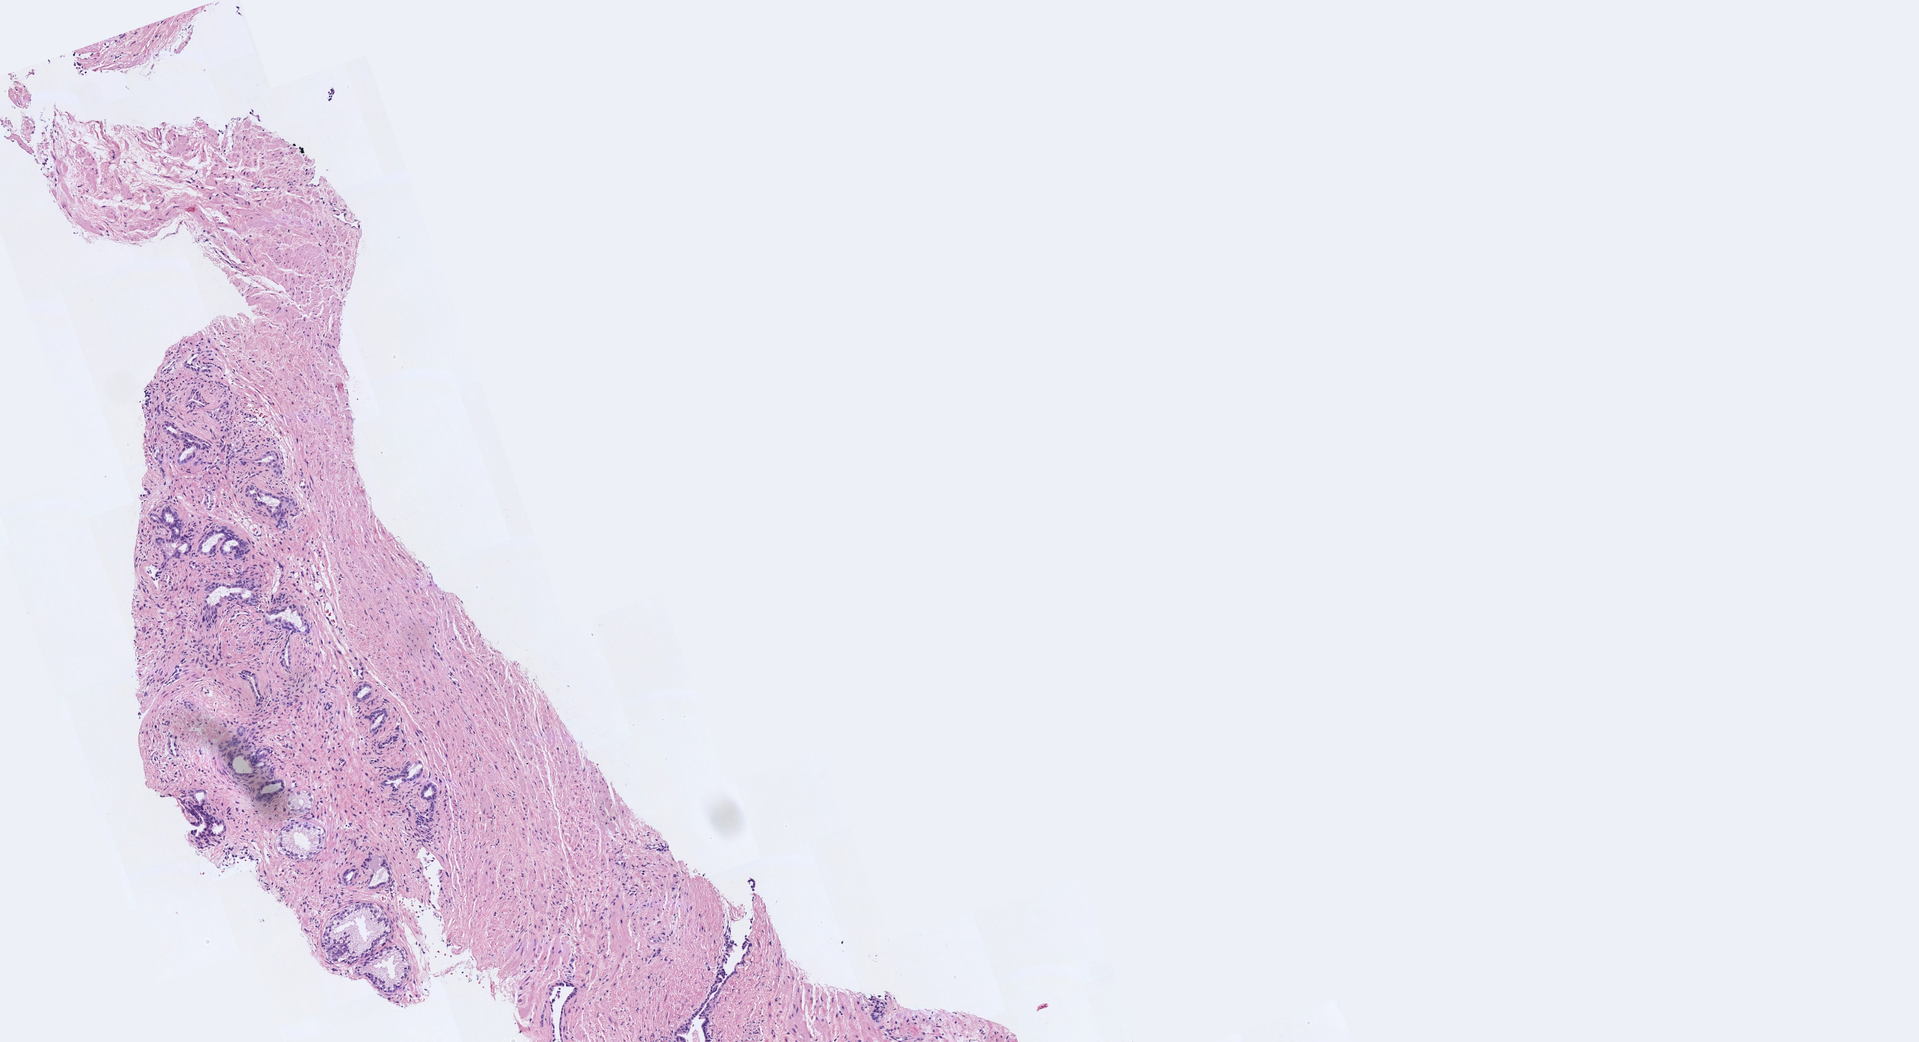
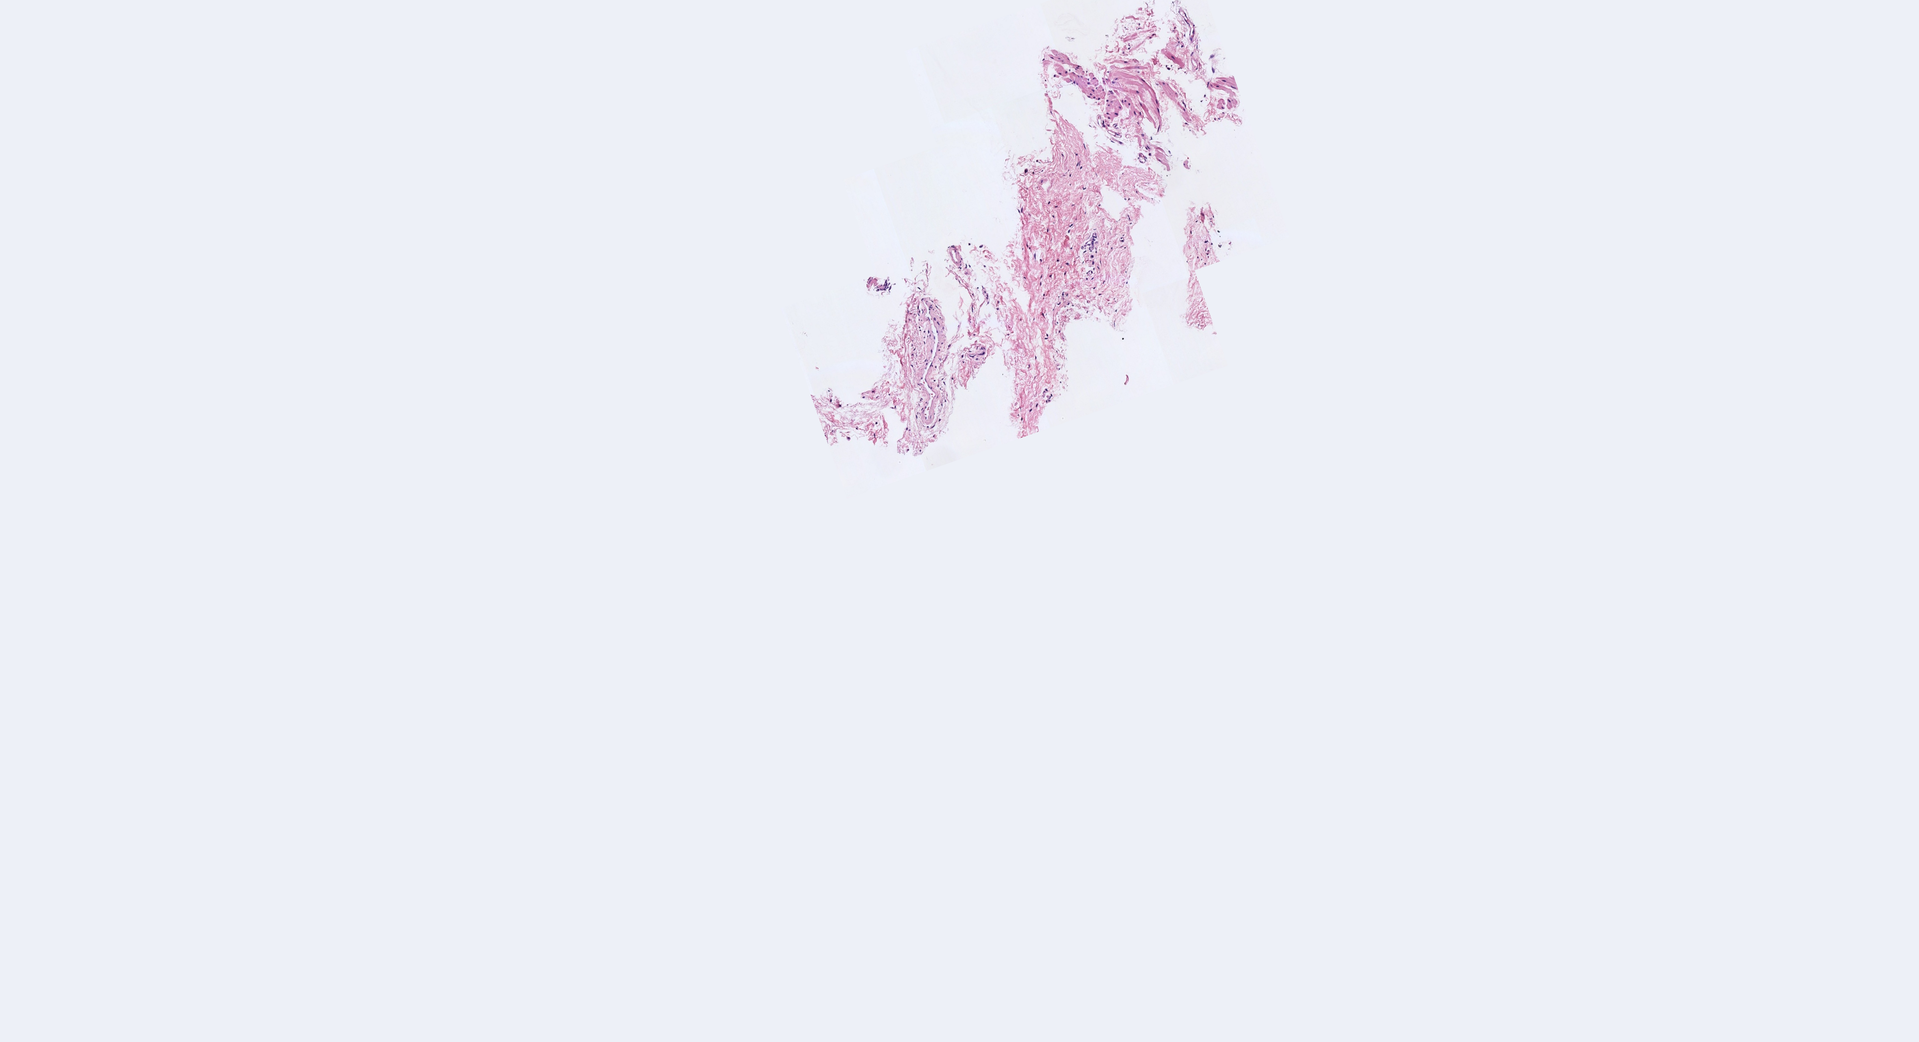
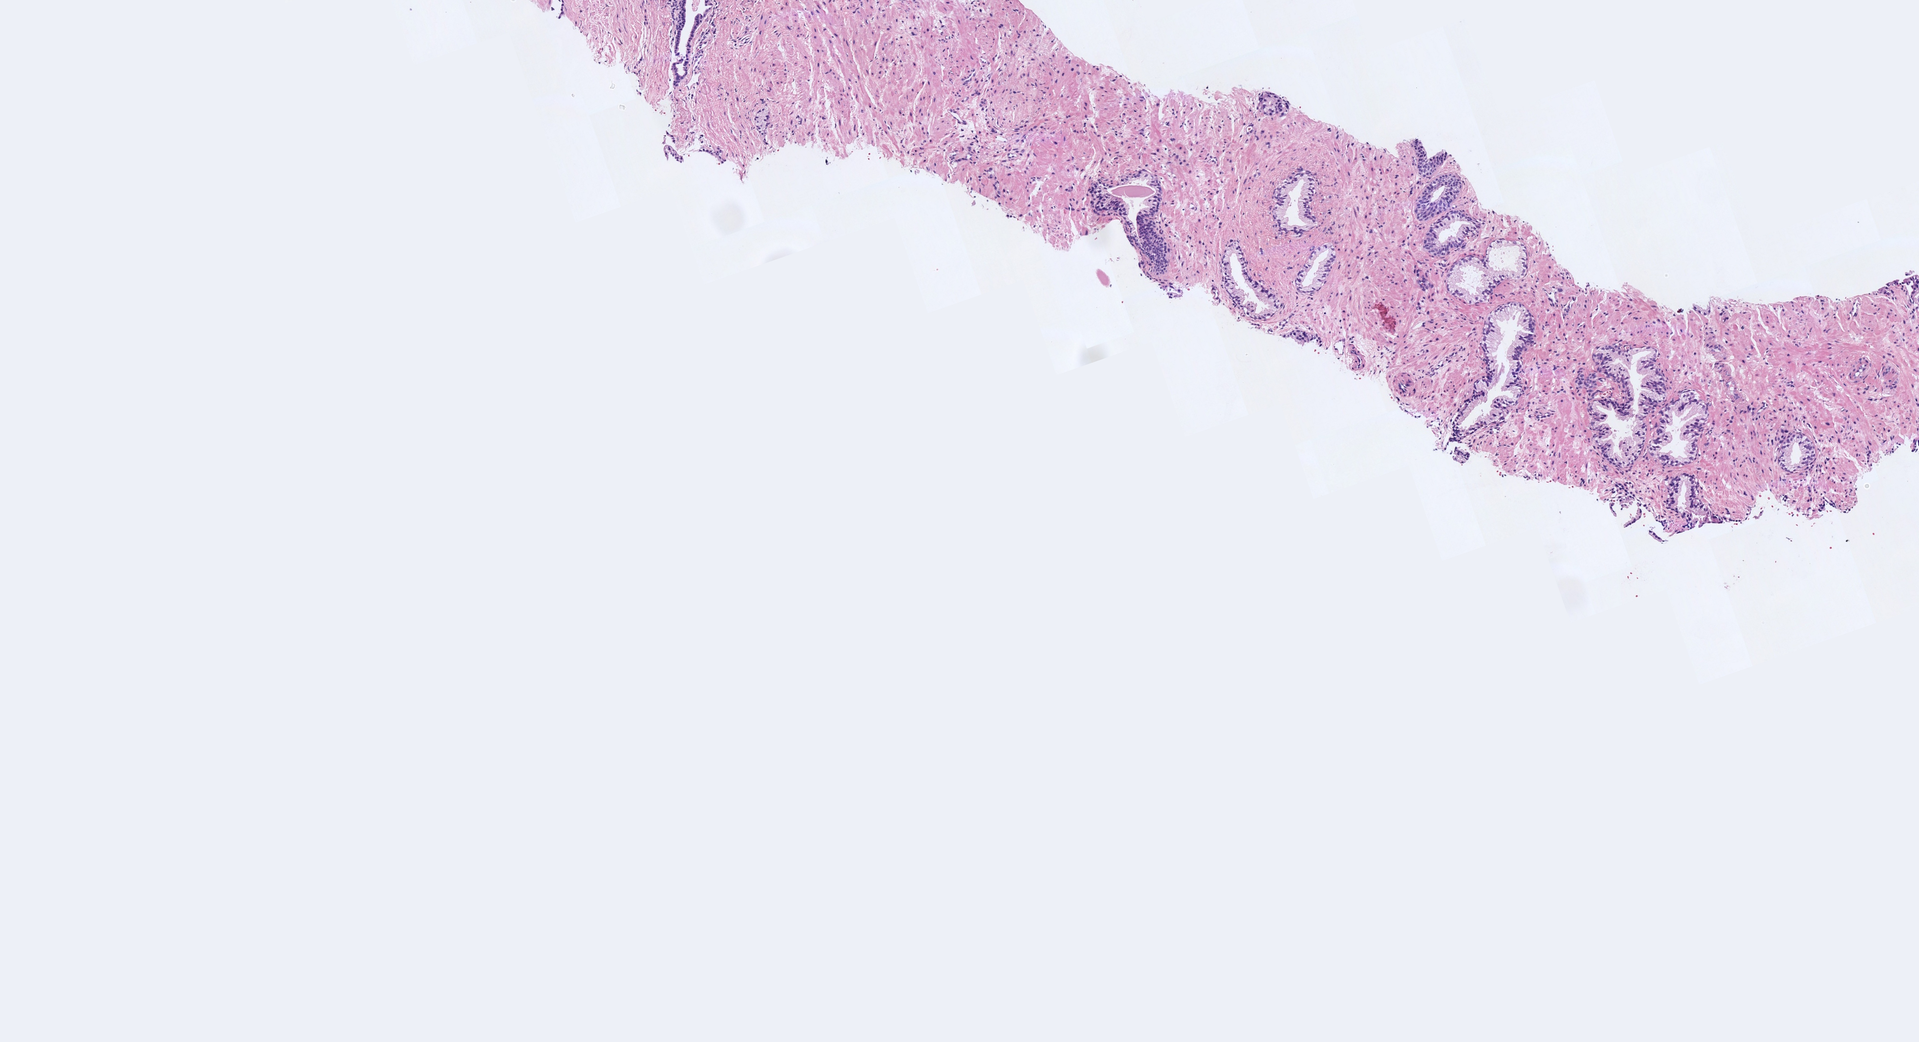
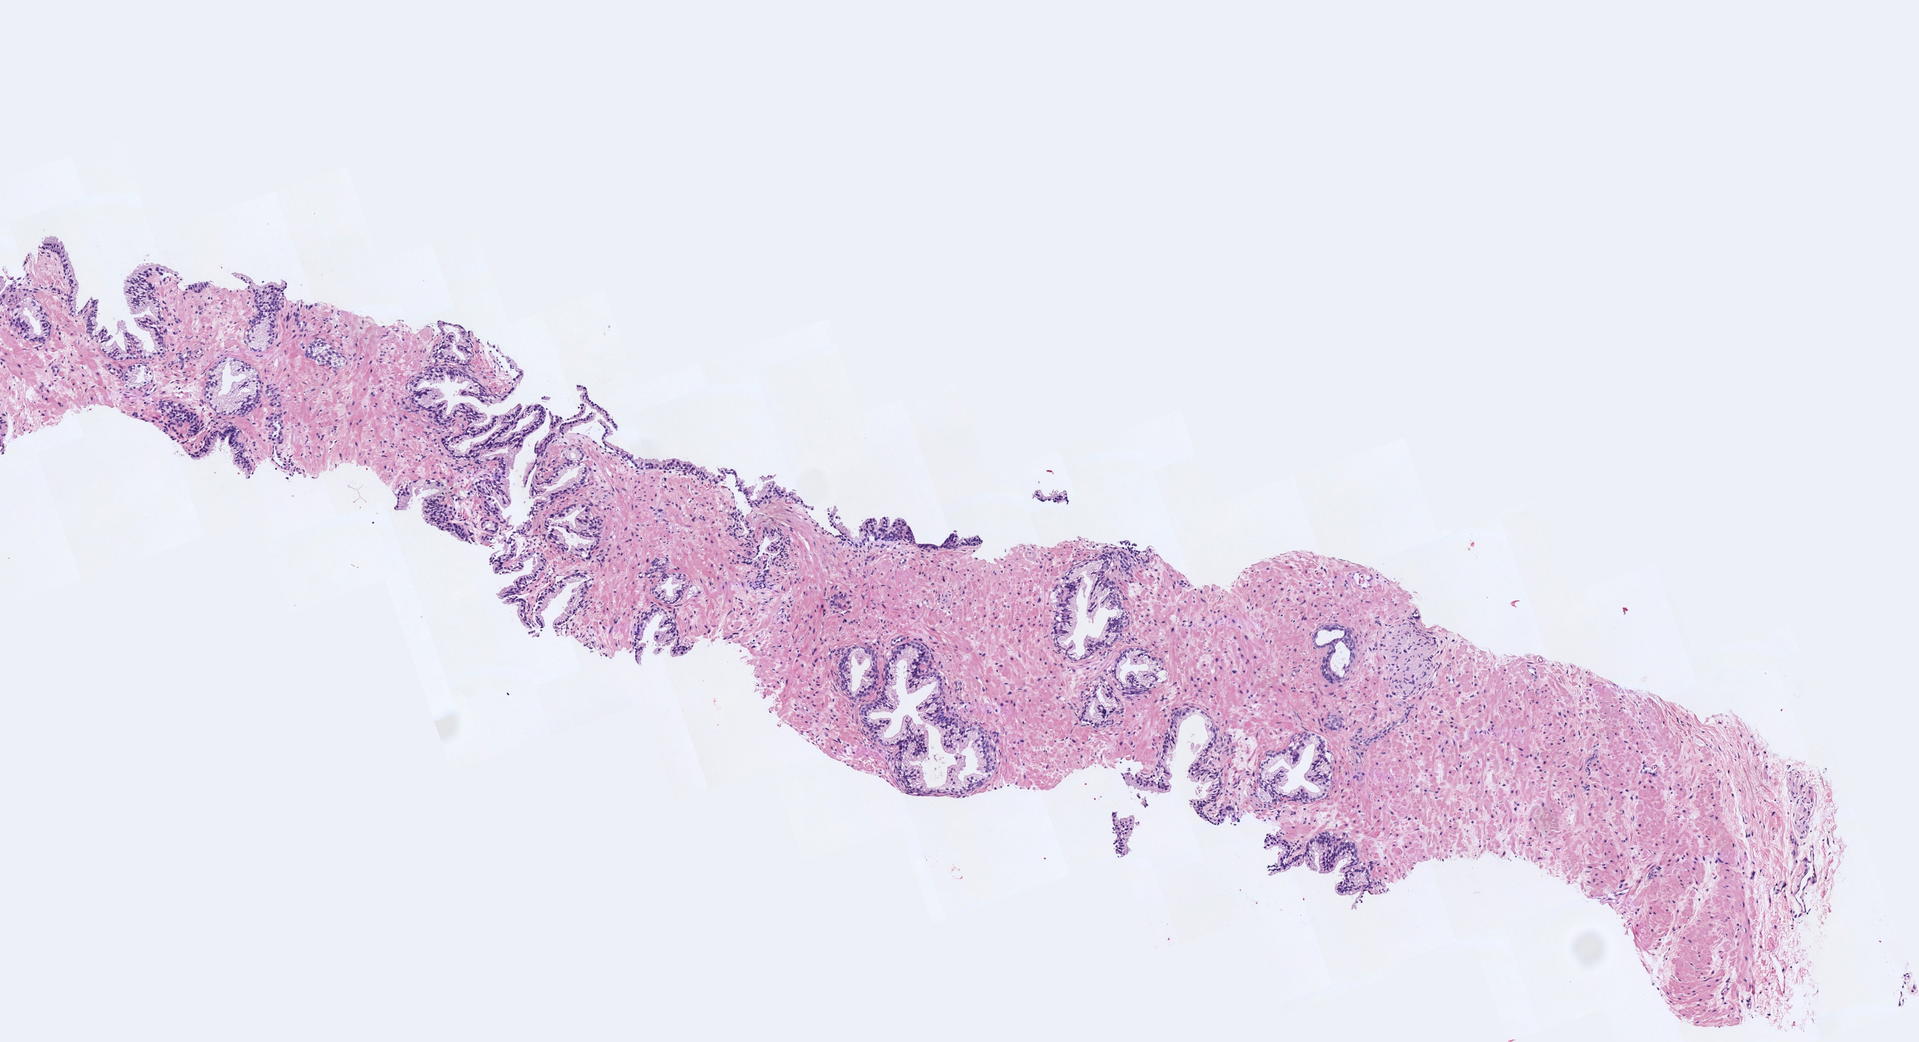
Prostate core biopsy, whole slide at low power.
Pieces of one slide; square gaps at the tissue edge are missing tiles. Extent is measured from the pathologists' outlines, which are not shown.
Benign prostatic tissue; no carcinoma.